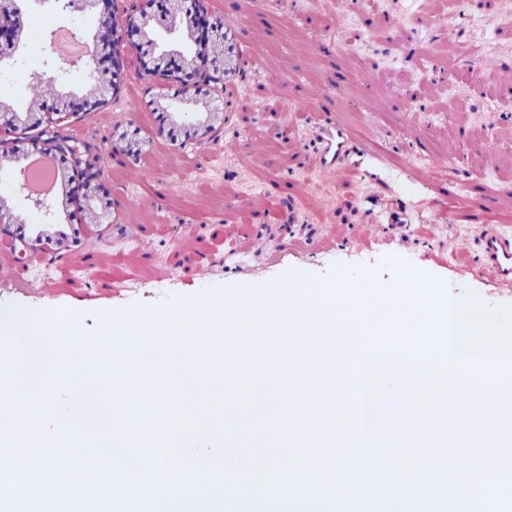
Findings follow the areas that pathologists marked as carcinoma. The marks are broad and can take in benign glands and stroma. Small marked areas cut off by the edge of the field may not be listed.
Prostate needle biopsy, H&E, 10×.
Benign prostatic tissue; no carcinoma.